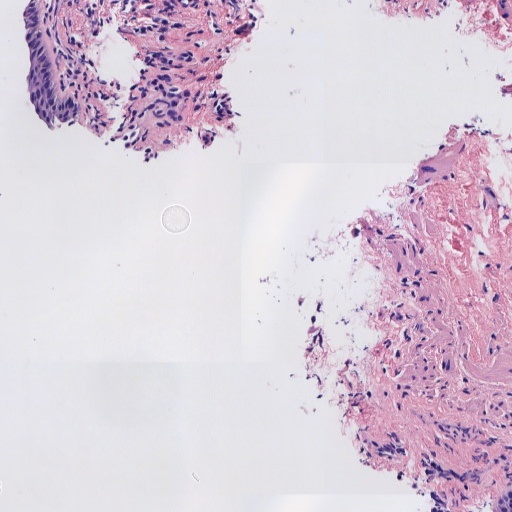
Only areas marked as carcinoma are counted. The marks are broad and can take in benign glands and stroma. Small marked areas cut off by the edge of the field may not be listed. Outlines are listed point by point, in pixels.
H&E section of a prostate core biopsy.
No carcinoma. Benign prostate.